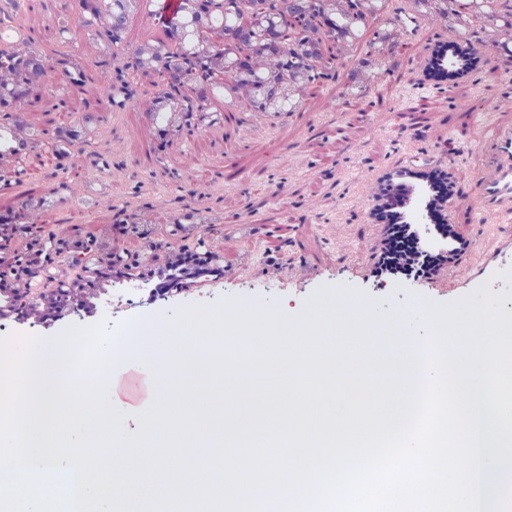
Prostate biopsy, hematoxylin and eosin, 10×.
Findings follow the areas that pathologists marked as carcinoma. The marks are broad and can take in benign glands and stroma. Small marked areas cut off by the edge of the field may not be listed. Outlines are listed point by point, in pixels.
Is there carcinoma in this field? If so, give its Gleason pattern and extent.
Yes: adenocarcinoma, Gleason pattern 4.
Pattern 4 in about 60% of the tissue.
No cribriform glands.
Pattern 4:
0,308 24,322 79,314 111,273 159,276 151,305 249,277 312,277 303,236 265,219 218,252 229,202 180,181 179,143 241,119 291,122 326,84 331,100 364,103 430,70 448,34 511,67 511,0 0,0